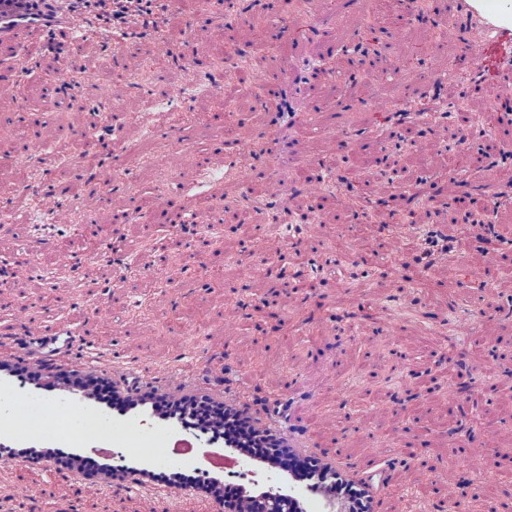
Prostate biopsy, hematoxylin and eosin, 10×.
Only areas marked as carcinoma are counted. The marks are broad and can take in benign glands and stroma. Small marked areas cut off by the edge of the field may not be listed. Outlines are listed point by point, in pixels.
Benign prostatic tissue; no carcinoma.